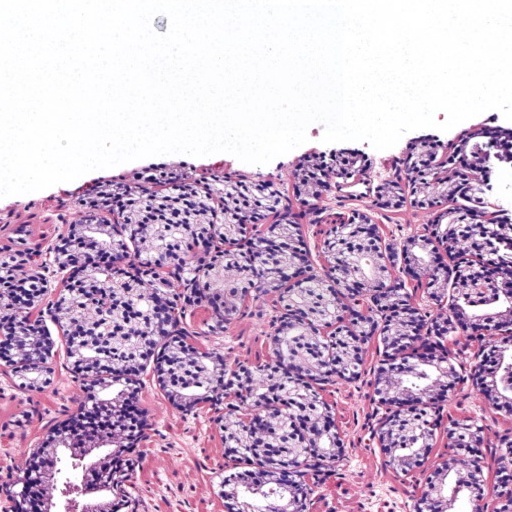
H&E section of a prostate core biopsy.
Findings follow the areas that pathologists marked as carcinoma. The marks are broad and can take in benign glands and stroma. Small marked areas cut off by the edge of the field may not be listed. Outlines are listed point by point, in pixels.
Adenocarcinoma of the prostate, Gleason pattern 4 in about 75% of the tissue.
Pattern 4:
(511, 511) (511, 439) (446, 421) (471, 380) (456, 340) (511, 330) (511, 243) (462, 206) (476, 183) (443, 166) (441, 139) (378, 161) (314, 150) (254, 179) (187, 161) (76, 191) (59, 239) (29, 219) (1, 249) (6, 383) (35, 397) (70, 376) (108, 418) (147, 393) (177, 415) (224, 404) (230, 469) (211, 497) (225, 511) (316, 510) (315, 479) (350, 458) (334, 378) (373, 381) (369, 460) (393, 482) (426, 468) (421, 511)